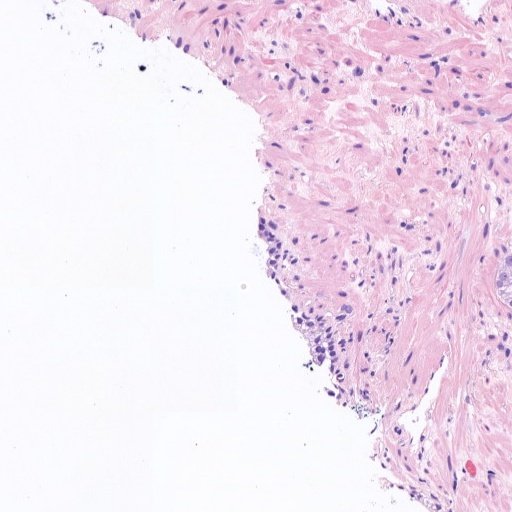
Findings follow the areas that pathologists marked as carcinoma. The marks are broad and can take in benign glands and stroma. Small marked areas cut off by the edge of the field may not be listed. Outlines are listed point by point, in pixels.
Prostate biopsy, hematoxylin and eosin, 10×.
Prostatic adenocarcinoma, Gleason pattern 3 in under 5% of the tissue.
Pattern 3:
504,220 484,236 477,248 475,291 493,343 511,362 511,220